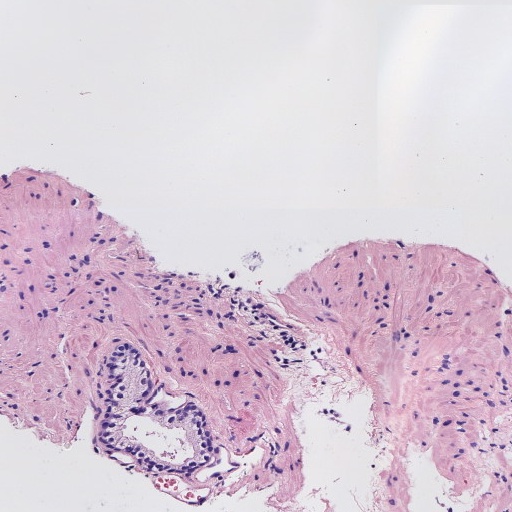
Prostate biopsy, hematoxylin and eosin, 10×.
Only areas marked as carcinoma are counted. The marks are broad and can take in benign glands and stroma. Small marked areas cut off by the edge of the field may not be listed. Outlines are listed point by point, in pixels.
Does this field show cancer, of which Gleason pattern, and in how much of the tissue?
No carcinoma. Benign prostate.